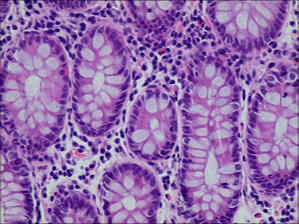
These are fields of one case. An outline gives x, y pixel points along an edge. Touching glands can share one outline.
Endoscopic biopsy of the large bowel, hematoxylin and eosin.
Glands in the picture above:
(121, 32) (86, 29) (74, 65) (58, 37) (45, 31) (26, 32) (0, 55) (0, 127) (25, 156) (55, 142) (69, 99) (87, 134) (119, 121) (132, 62)
(0, 138) (0, 223) (34, 223) (35, 199) (26, 179) (28, 167)
(50, 222) (99, 223) (96, 213) (89, 203) (88, 196) (70, 192) (59, 201) (54, 208) (54, 214)
(114, 164) (104, 174) (99, 190) (105, 223) (155, 223) (159, 188) (154, 177) (136, 164)
(125, 0) (136, 24) (155, 33) (167, 31) (178, 20) (184, 0)
(149, 85) (131, 109) (126, 134) (132, 152) (146, 159) (165, 156) (172, 146) (176, 134) (176, 112) (166, 91) (160, 86)
(199, 56) (186, 66) (179, 183) (195, 223) (229, 223) (242, 188) (239, 91) (220, 59)
(208, 0) (207, 12) (219, 33) (239, 50) (259, 49) (280, 34) (287, 0)
(298, 80) (261, 86) (250, 105) (246, 151) (251, 174) (267, 194) (298, 176)
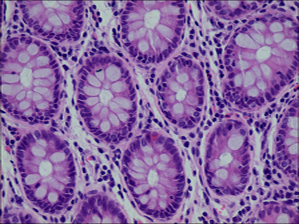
Glands in the picture above:
(0, 41) (0, 102) (29, 119) (53, 115) (61, 97) (60, 73) (48, 46) (30, 37)
(34, 131) (27, 134) (16, 150) (24, 189) (36, 205) (59, 213) (72, 196) (75, 176) (72, 156) (51, 131)
(19, 0) (28, 26) (41, 35) (61, 41) (80, 30) (84, 18) (83, 0)
(74, 223) (126, 223) (115, 202) (98, 194) (90, 195) (79, 203)
(88, 56) (78, 71) (76, 101) (91, 131) (117, 143) (135, 120) (133, 81) (118, 58) (106, 53)
(129, 0) (121, 14) (123, 40) (132, 55) (159, 61) (180, 42) (183, 0)
(147, 131) (125, 152) (122, 173) (140, 209) (164, 217) (171, 215) (182, 199) (181, 159) (170, 138)
(177, 56) (161, 74) (158, 96) (172, 122) (192, 127) (199, 120) (202, 107) (201, 67) (187, 57)
(205, 0) (214, 13) (225, 19) (236, 19) (240, 14) (244, 13) (247, 10) (259, 7) (263, 0)
(224, 120) (209, 138) (205, 172) (208, 184) (216, 193) (235, 194) (243, 190) (249, 154) (247, 130) (237, 120)
(298, 20) (273, 9) (248, 18) (235, 31) (224, 56) (229, 76) (222, 85) (228, 101) (259, 105) (298, 73)
(298, 95) (289, 105) (277, 137) (278, 163) (295, 181) (298, 179)
The tissue shows benign colorectal glands without dysplasia.